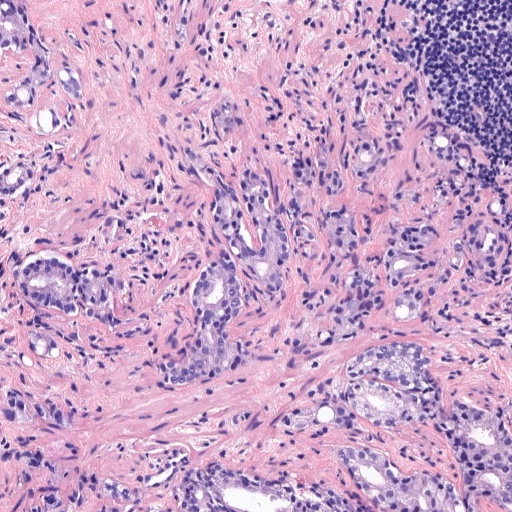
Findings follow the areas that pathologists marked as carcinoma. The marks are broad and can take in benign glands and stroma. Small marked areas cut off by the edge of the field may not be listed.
Prostate tissue from a needle core, H&E.
Diagnosis: prostatic adenocarcinoma
Gleason pattern 4: about 20% of the tissue
No cribriform glands.